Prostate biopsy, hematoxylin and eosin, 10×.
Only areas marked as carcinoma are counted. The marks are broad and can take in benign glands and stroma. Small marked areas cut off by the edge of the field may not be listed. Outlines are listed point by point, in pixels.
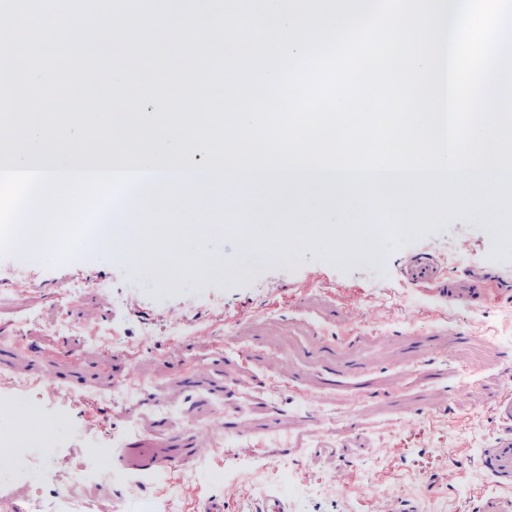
No carcinoma. Benign prostate.